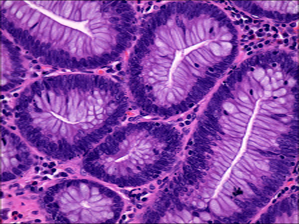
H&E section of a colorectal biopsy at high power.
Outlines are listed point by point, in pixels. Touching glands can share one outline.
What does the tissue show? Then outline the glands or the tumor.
Low-grade dysplasia (intraepithelial neoplasia).
Epithelium:
0,0 0,28 56,67 104,67 134,36 136,19 125,0
0,34 0,90 7,90 21,82 24,72 11,44
0,126 0,181 20,175 32,164 32,159 19,137
111,79 85,74 43,77 23,90 15,123 25,138 53,157 65,160 81,155 128,107
44,196 46,210 59,223 115,223 122,209 119,194 86,179 59,182
176,130 154,122 129,123 85,158 83,166 119,186 143,184 165,170 178,144
218,7 171,0 148,14 129,59 131,88 147,111 185,111 233,59 236,30
298,63 266,51 230,71 197,118 183,171 146,223 247,223 298,155
233,0 236,5 258,16 284,22 298,18 298,0
298,195 292,194 271,205 256,223 298,223